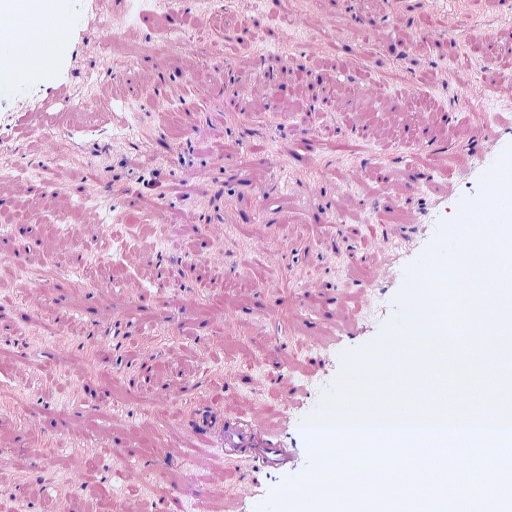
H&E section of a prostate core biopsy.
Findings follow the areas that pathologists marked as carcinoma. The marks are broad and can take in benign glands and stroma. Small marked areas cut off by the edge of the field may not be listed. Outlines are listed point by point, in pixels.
No carcinoma. Benign prostate.